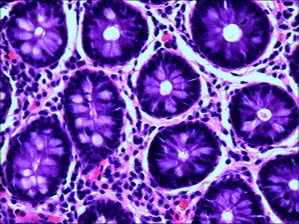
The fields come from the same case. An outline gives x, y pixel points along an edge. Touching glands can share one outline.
Colorectal biopsy, H&E, 400×.
Crypts in the picture above:
0,71 0,123 2,123 10,104 11,86 8,78
55,114 33,121 10,138 10,150 0,165 0,183 15,199 42,203 66,176 70,144
13,6 7,23 10,44 34,67 57,61 67,41 61,0 26,0
101,71 77,71 59,94 82,164 99,161 119,144 124,101
78,218 78,223 134,223 132,214 124,211 119,203 101,199 86,206
98,0 84,13 83,49 95,65 123,64 138,55 148,35 147,24 140,12 123,0
161,48 142,67 136,88 145,112 156,118 170,118 194,103 199,78 185,60
214,132 201,121 188,121 157,133 148,152 151,185 178,188 202,180 215,167 220,154
197,0 190,20 193,42 216,66 240,67 261,54 268,39 266,10 252,0
260,196 238,175 210,184 198,202 192,223 264,223
278,86 267,83 236,90 231,98 229,122 251,147 266,147 277,142 298,125 298,106
298,152 277,155 258,173 260,189 283,223 298,223
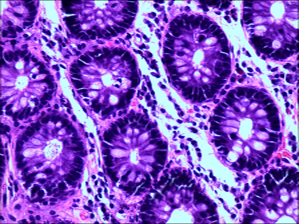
Crypts in the picture above:
0,2 0,33 3,36 14,37 18,31 31,26 38,0 2,0
26,45 5,53 0,47 0,110 10,115 15,125 36,112 56,88 53,77
53,108 18,136 15,149 24,186 32,189 31,201 44,204 75,186 86,154 75,127
67,36 79,40 107,39 132,27 137,0 62,0 62,17 70,30
94,46 71,65 71,80 83,99 105,119 125,111 139,78 135,61 128,52
111,124 101,145 104,174 129,193 145,194 138,223 218,223 215,204 189,170 177,168 157,179 167,147 146,110 132,110
182,14 170,23 171,33 163,42 162,62 171,86 181,96 197,102 210,97 225,84 230,73 226,38 214,22 203,16
264,89 236,87 219,101 209,120 215,145 239,172 260,167 280,143 277,110
243,0 243,19 249,41 257,54 261,53 263,58 279,59 298,52 298,0
294,167 271,169 252,181 254,190 248,196 243,223 274,223 284,214 298,223 298,171
Findings: bland colorectal crypts without dysplasia.